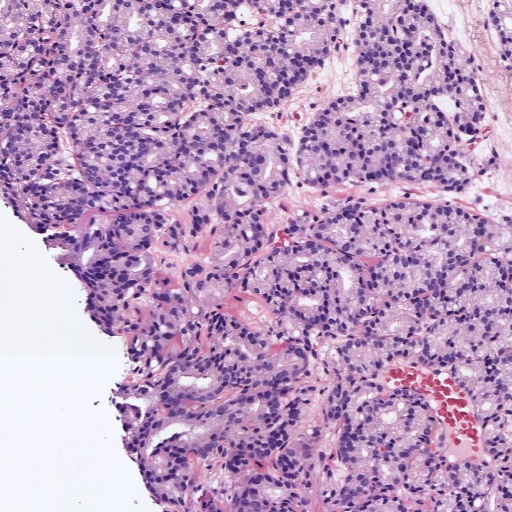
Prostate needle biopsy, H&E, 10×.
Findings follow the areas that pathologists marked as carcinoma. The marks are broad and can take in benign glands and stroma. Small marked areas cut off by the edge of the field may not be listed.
Prostatic adenocarcinoma, Gleason pattern 4 in nearly all of the tissue.